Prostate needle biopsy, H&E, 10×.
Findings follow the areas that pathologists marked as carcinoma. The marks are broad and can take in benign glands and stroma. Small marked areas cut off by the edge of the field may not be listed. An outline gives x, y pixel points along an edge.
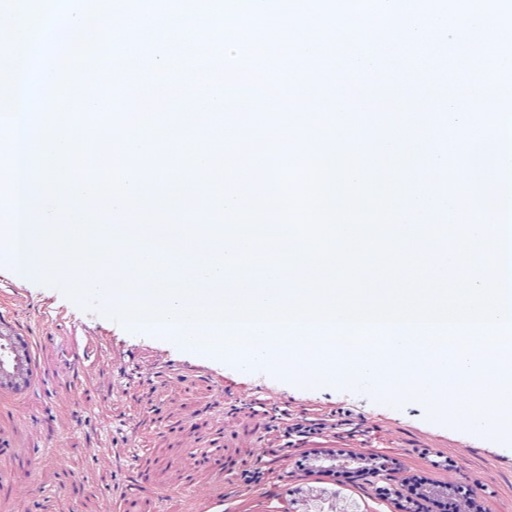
Adenocarcinoma of the prostate, Gleason pattern 3 in under 5% of the tissue.
Pattern 3:
(0, 314) (1, 394) (12, 389) (23, 387) (24, 385) (25, 386) (28, 384) (29, 379) (35, 370) (38, 359) (36, 352) (25, 339) (17, 335) (8, 326)